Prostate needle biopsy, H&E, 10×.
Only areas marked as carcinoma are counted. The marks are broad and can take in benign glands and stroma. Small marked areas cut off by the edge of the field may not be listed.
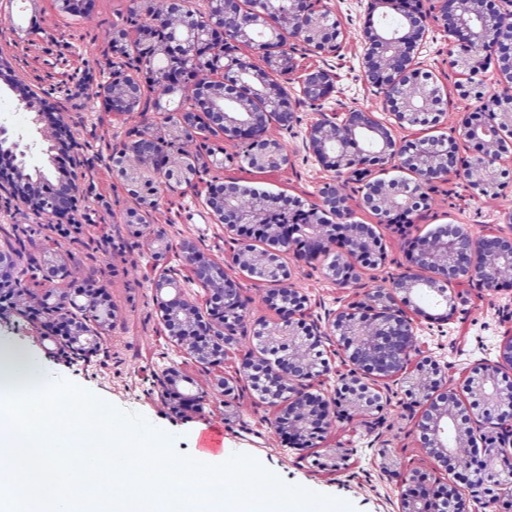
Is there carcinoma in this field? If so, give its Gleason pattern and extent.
Yes: adenocarcinoma of the prostate, Gleason patterns 3 and 4.
Pattern 3 in about 50% and pattern 4 in about 30% of the tissue.